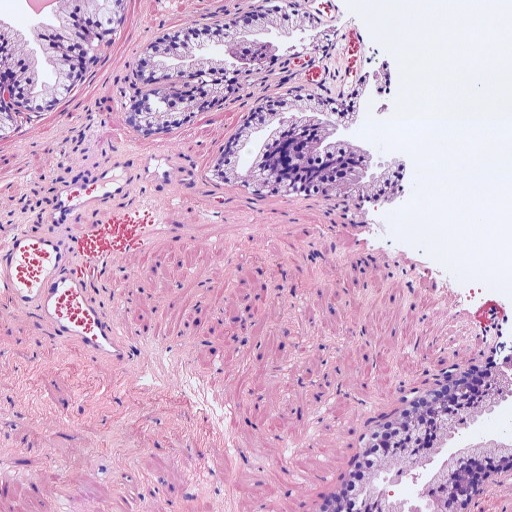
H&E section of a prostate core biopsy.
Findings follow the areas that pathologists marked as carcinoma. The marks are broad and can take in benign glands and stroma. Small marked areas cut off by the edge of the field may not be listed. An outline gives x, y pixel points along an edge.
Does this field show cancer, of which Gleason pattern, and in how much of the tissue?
Benign prostatic tissue; no carcinoma.